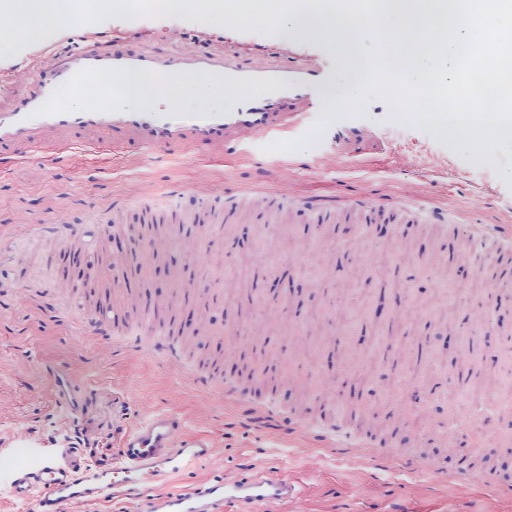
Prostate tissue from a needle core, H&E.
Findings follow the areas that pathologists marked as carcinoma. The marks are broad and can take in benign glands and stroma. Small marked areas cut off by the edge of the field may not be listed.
Benign prostatic tissue; no carcinoma.